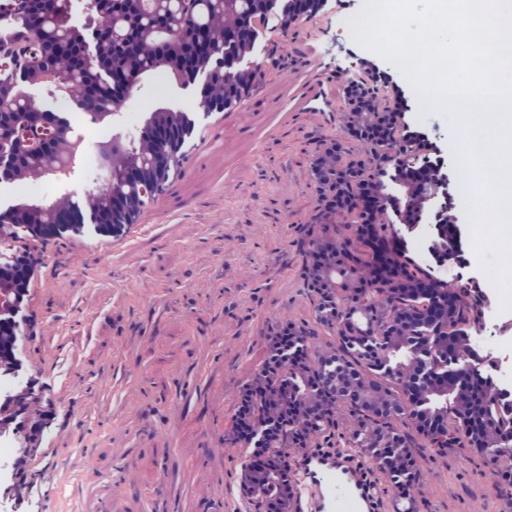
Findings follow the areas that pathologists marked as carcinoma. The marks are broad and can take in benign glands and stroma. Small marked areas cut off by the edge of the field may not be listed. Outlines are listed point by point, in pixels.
Prostate tissue from a needle core, H&E.
Diagnosis: prostatic adenocarcinoma
Gleason pattern 4: about 55% of the tissue
There is a cribriform component.
Pattern 4:
320,0 0,0 0,186 63,178 50,201 0,204 0,375 28,265 122,235 220,118 251,111 273,41
383,87 348,80 340,92 345,138 359,145 351,167 333,134 310,156 317,202 299,258 321,334 273,325 236,399 236,502 207,511 328,511 325,473 343,477 362,511 439,511 427,476 434,444 490,452 511,495 511,411 469,367 480,295 427,270 406,245 438,165 367,85